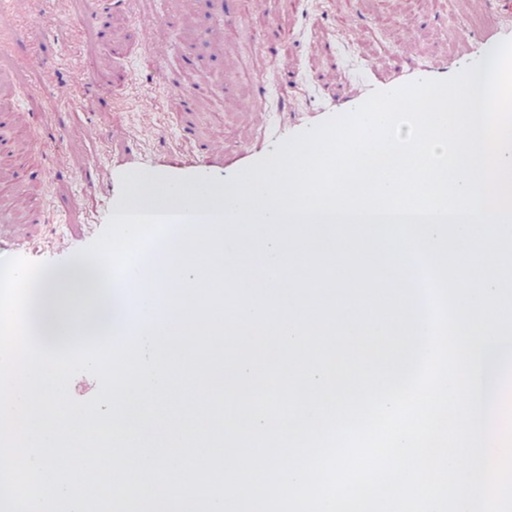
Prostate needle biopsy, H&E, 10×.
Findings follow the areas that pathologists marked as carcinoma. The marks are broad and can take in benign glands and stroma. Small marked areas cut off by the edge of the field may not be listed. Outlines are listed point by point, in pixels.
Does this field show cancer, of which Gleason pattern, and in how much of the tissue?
No carcinoma. Benign prostate.